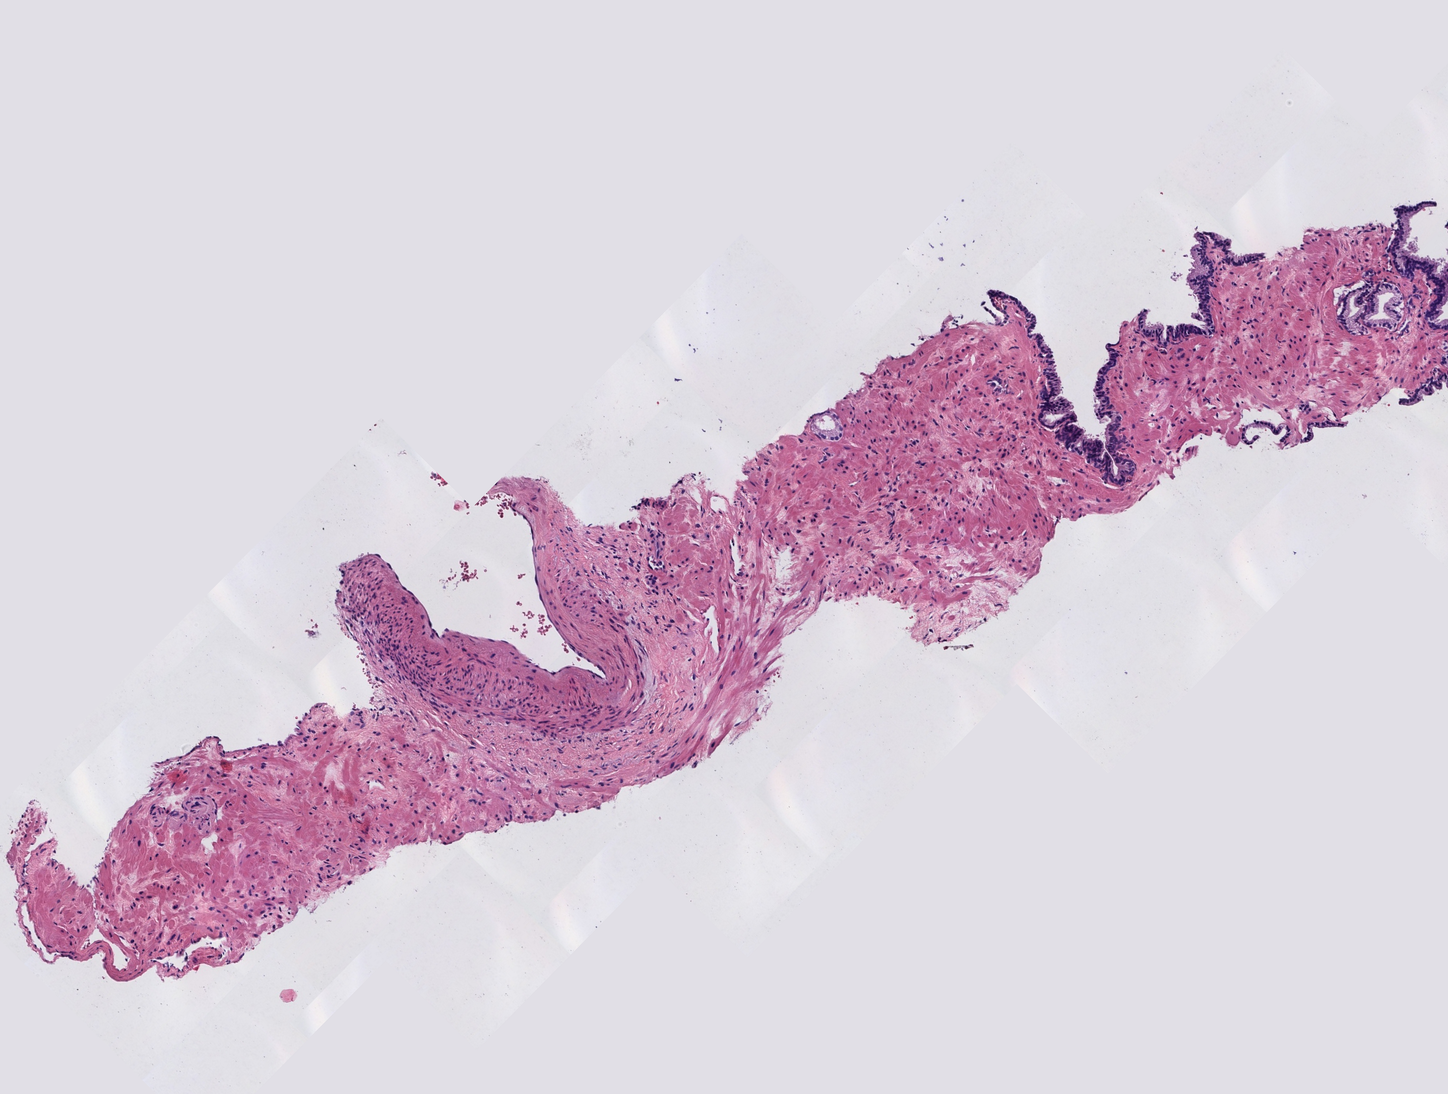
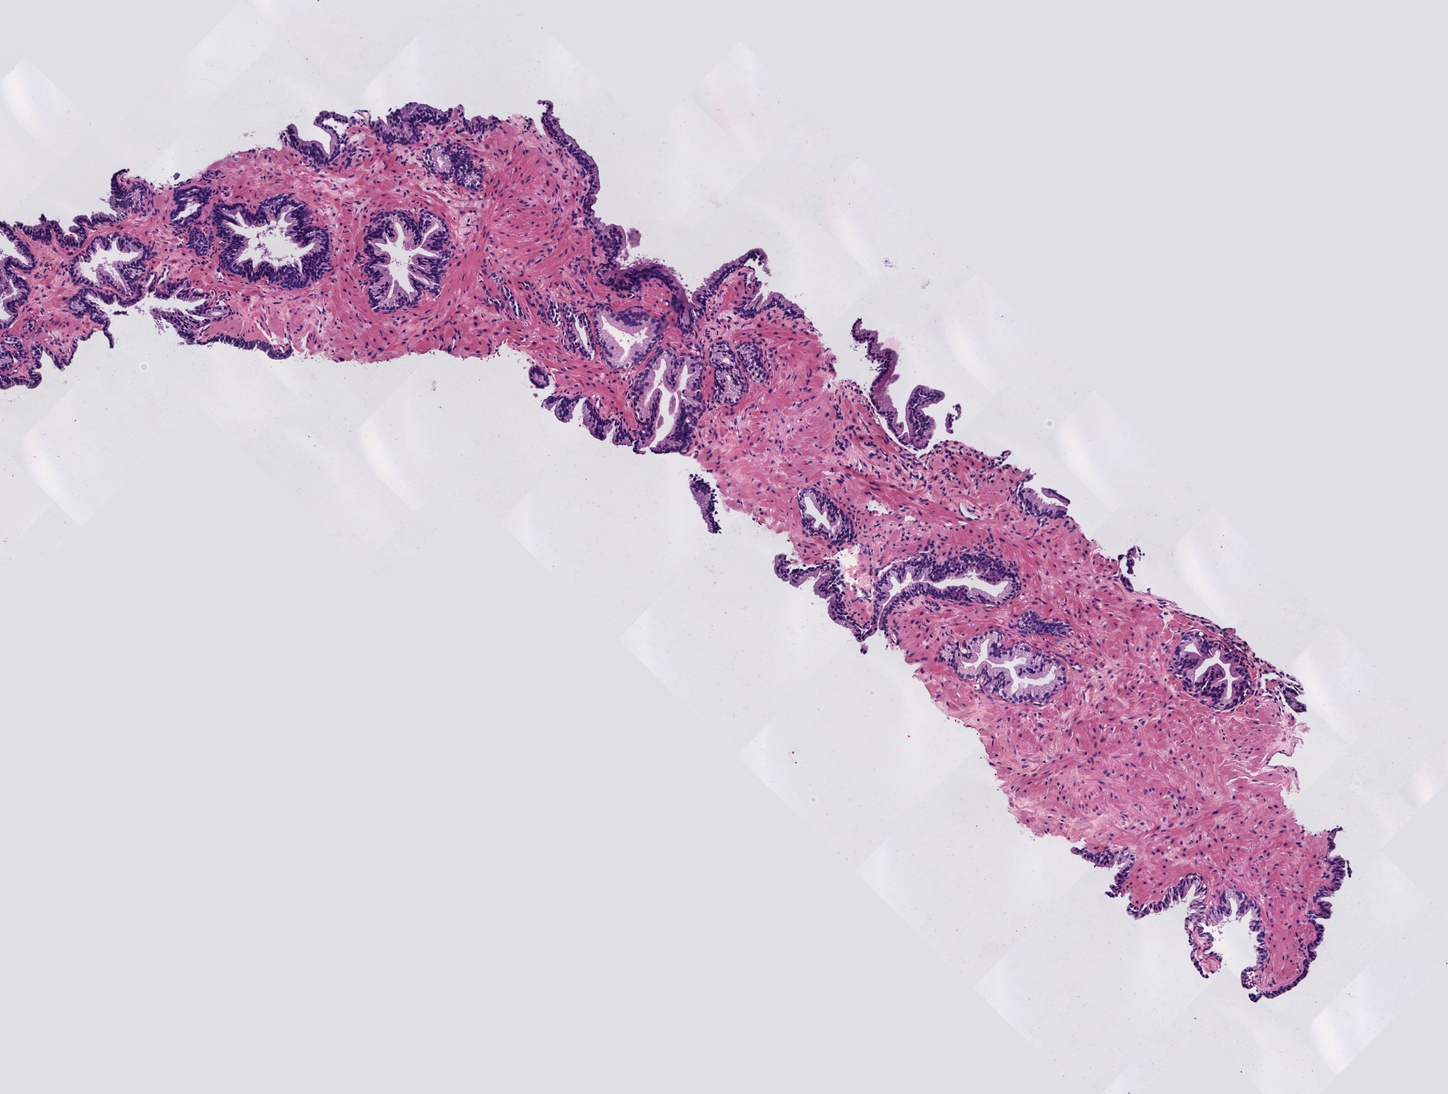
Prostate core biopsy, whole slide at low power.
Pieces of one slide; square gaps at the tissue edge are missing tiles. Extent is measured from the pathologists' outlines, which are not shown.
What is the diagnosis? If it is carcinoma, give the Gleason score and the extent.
Diagnosis: benign prostatic tissue, negative for malignancy.